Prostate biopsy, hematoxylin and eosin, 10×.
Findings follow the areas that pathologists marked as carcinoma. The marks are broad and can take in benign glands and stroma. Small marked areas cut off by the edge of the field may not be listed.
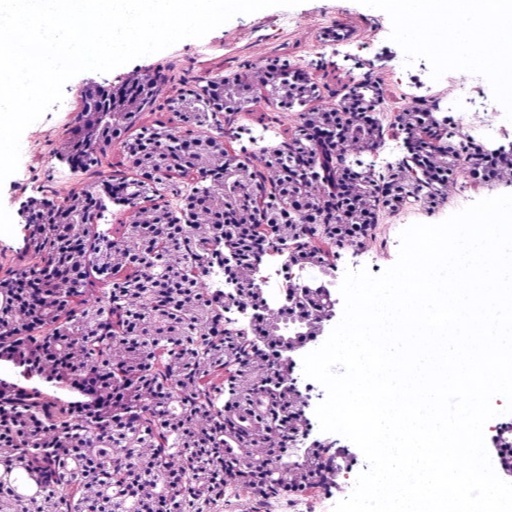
Prostatic adenocarcinoma, Gleason pattern 4 in about 90% of the tissue.